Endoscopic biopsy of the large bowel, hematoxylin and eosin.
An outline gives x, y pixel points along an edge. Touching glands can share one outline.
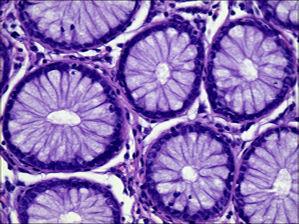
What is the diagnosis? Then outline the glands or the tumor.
Normal colorectal mucosa.
Glands:
0,41 0,90 1,90 4,87 8,77 10,63 8,60 5,46
26,72 3,112 6,145 23,163 89,170 119,152 123,118 103,74 62,62
15,0 27,36 54,53 101,46 123,32 139,7 137,0
108,186 76,177 37,182 18,197 20,223 119,223
188,21 152,23 122,47 116,81 136,108 159,122 183,115 199,94 202,44
178,124 148,153 145,178 152,202 182,220 220,216 232,180 231,150 207,126
235,19 220,28 209,45 204,86 215,112 233,120 250,119 283,101 295,80 292,46 263,22
297,128 268,128 244,150 233,203 246,223 298,223
255,0 267,20 271,20 282,28 289,29 298,40 298,0